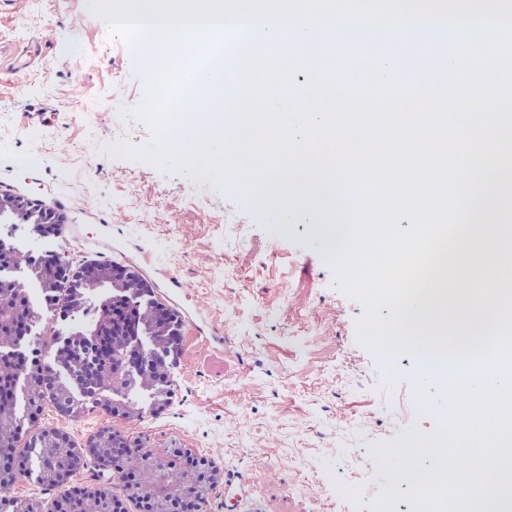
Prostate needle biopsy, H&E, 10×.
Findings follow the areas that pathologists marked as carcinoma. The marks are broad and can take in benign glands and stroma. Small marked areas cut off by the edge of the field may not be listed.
Adenocarcinoma of the prostate, Gleason pattern 4 in about 50% of the tissue.